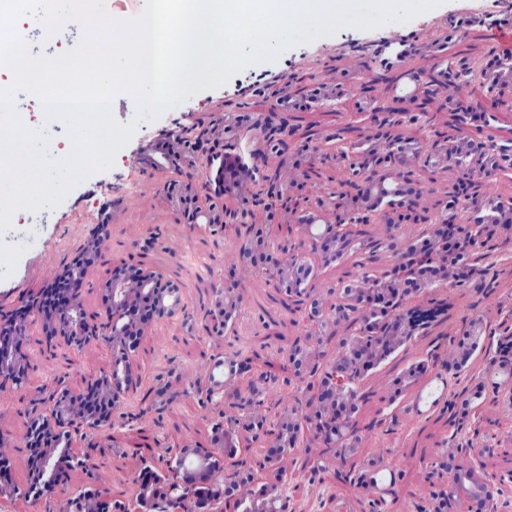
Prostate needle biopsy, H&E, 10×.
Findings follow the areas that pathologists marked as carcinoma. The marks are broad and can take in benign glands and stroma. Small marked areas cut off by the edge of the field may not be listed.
Prostatic adenocarcinoma, Gleason pattern 4 in about 85% of the tissue.